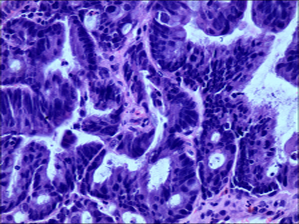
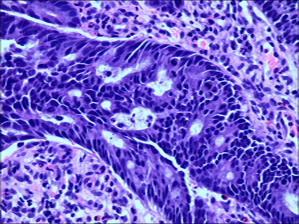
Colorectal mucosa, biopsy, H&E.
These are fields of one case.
The findings are those of adenocarcinoma.